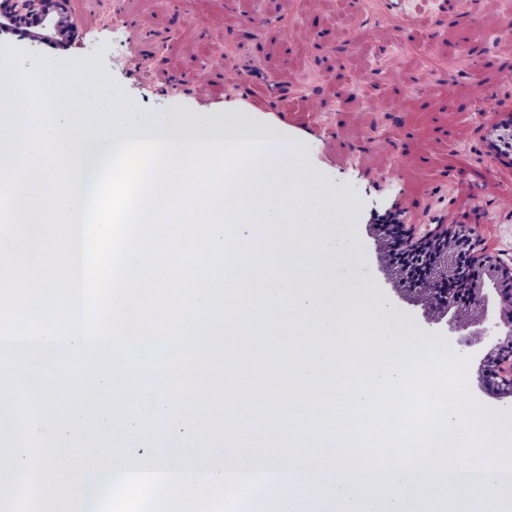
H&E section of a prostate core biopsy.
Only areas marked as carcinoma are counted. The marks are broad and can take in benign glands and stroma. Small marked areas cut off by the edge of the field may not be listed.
Benign prostatic tissue; no carcinoma.